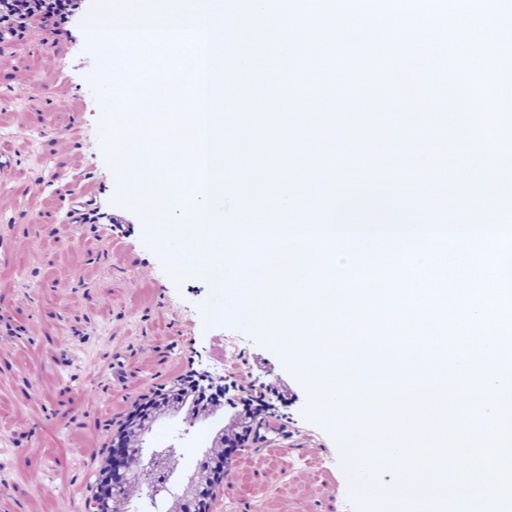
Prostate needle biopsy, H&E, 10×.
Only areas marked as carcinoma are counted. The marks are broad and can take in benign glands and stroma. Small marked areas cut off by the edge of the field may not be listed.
Benign prostatic tissue; no carcinoma.